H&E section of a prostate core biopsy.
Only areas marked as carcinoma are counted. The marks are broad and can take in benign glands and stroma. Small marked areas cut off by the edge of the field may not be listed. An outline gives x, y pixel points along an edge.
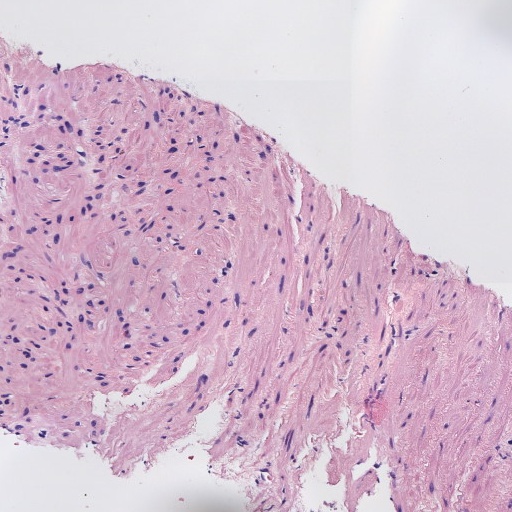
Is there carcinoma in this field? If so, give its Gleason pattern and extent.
Benign prostatic tissue; no carcinoma.